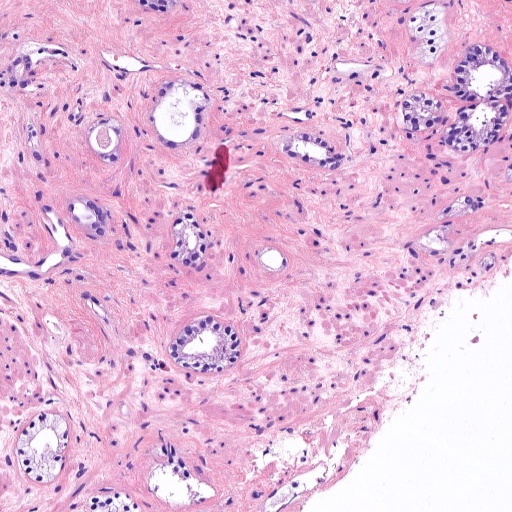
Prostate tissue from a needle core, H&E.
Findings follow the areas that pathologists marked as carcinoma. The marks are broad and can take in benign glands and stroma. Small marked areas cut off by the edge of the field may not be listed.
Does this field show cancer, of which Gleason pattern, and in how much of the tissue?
Yes: adenocarcinoma, Gleason pattern 3.
Pattern 3 in about 10% of the tissue.